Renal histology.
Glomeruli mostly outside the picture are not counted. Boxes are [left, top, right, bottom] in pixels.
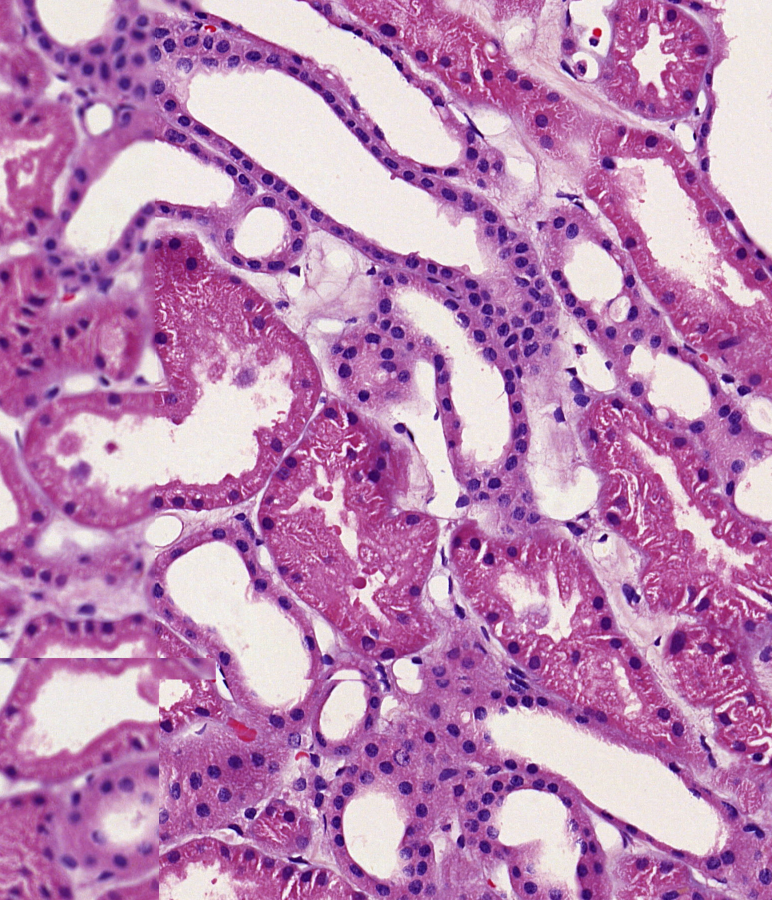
This field holds no glomerulus.